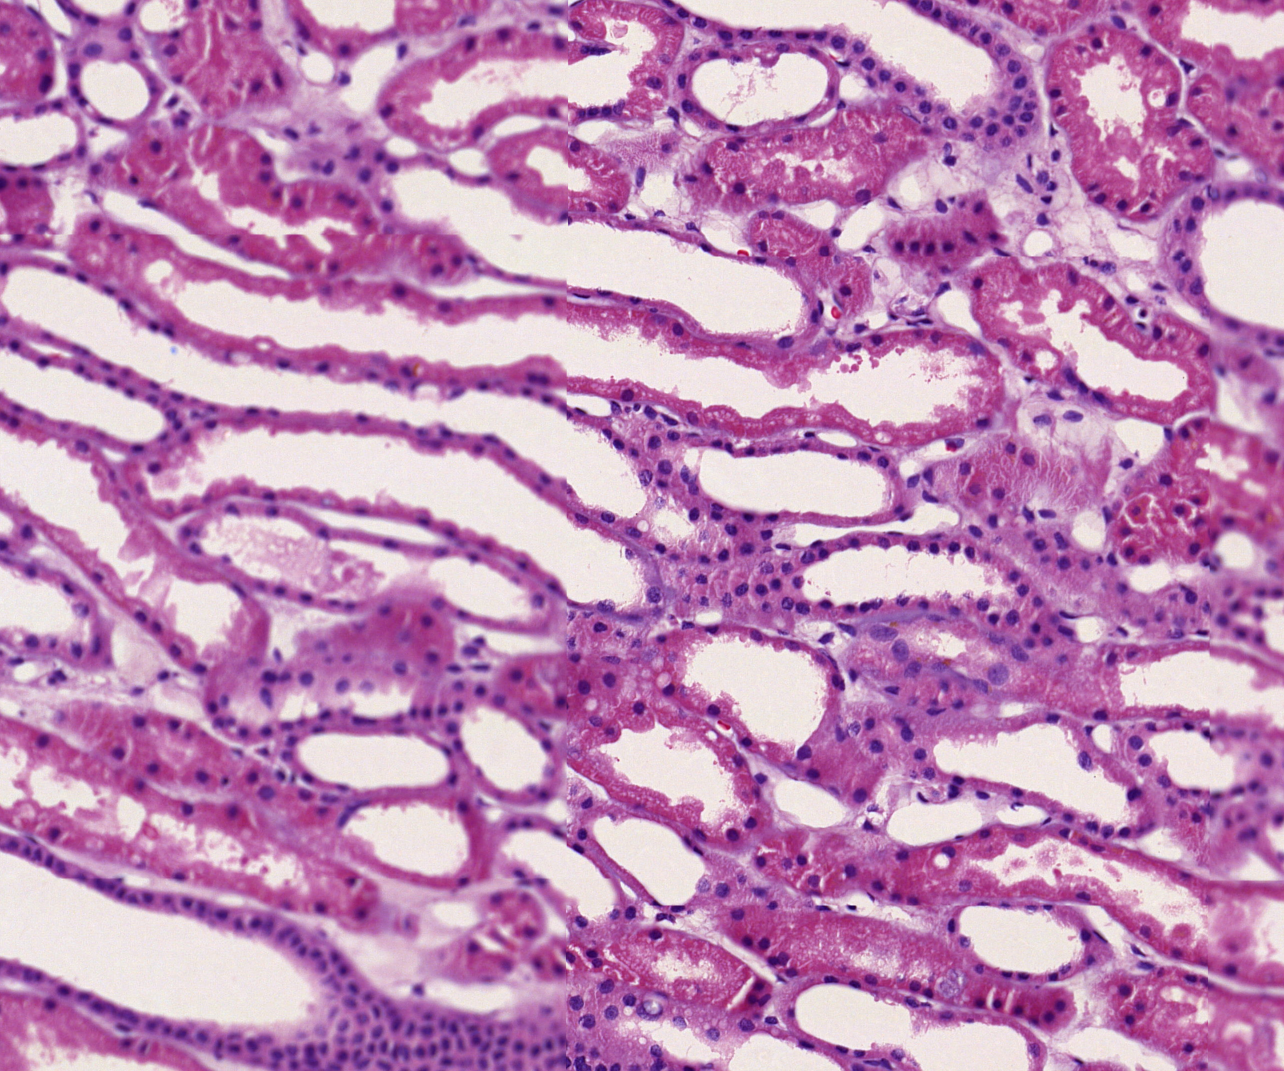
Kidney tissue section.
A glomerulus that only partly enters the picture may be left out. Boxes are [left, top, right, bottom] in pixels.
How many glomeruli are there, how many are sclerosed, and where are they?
No glomeruli in this field.